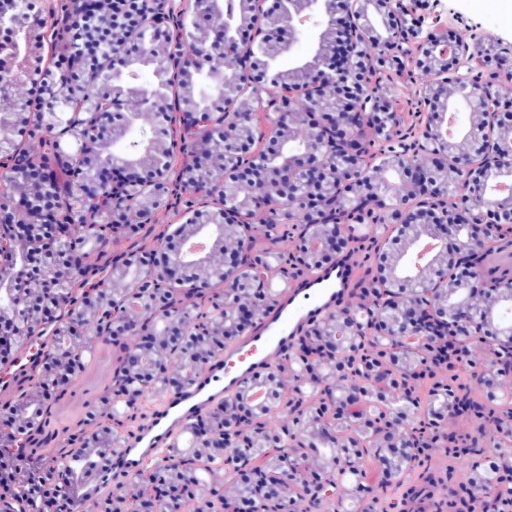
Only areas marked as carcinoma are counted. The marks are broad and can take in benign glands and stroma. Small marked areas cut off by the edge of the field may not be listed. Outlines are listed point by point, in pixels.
Prostate biopsy, hematoxylin and eosin, 10×.
Adenocarcinoma of the prostate, Gleason pattern 4 in nearly all of the tissue.
No cribriform glands.
Pattern 4:
0,0 0,511 511,511 511,58 406,0